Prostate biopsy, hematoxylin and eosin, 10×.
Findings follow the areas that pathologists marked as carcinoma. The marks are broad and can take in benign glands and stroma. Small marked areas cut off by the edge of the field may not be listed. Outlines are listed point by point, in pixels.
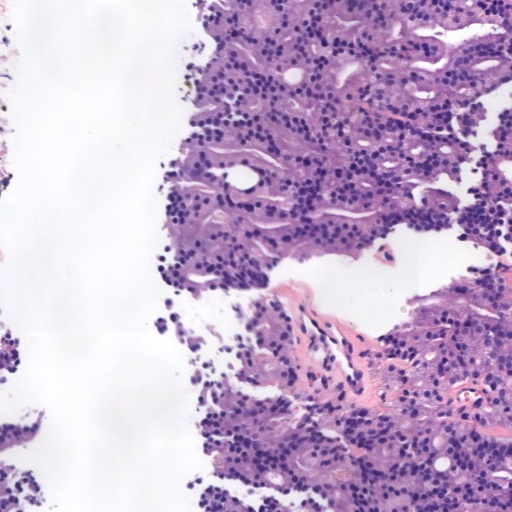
Prostatic adenocarcinoma, Gleason pattern 4 in about 65% of the tissue.
There is a cribriform component.
Pattern 4:
181,282 262,283 305,250 394,230 458,152 462,105 510,70 511,0 221,0 174,191
511,293 503,303 493,300 504,316 497,326 435,305 399,322 375,346 370,380 377,397 424,420 355,415 347,425 355,443 349,454 315,434 282,398 261,398 245,408 229,440 229,466 249,484 326,498 341,511 511,511 511,444 489,442 445,419 455,414 456,389 479,381 491,388 477,424 511,430
511,125 504,128 497,151 487,161 486,173 491,192 485,201 473,205 468,213 470,230 492,251 499,251 498,229 505,219 511,217